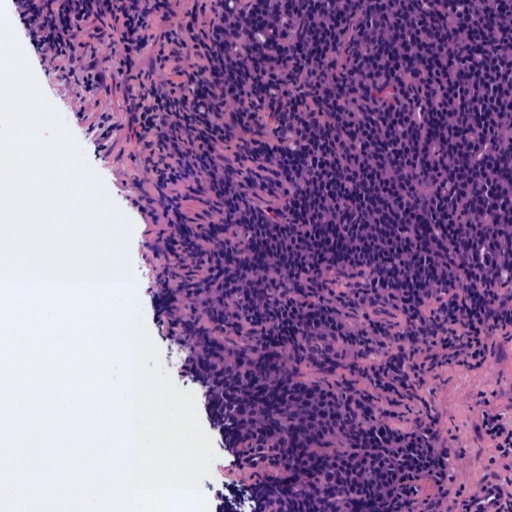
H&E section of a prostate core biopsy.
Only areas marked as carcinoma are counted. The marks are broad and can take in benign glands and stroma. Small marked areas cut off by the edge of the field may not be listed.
Prostatic adenocarcinoma, Gleason pattern 5 in about 20% of the tissue.